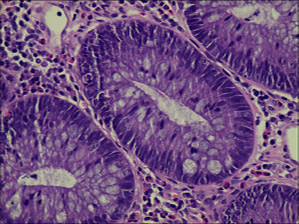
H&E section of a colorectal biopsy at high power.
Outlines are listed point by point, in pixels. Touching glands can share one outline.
Glands:
19,101 0,125 0,223 114,223 134,194 124,154 67,100 42,95
79,37 86,97 152,169 200,184 221,181 247,160 249,106 187,41 142,20 98,26
188,0 190,30 211,54 267,88 298,95 298,0
298,189 272,183 247,189 231,202 221,223 298,223
Diagnosis: low-grade dysplasia (intraepithelial neoplasia).